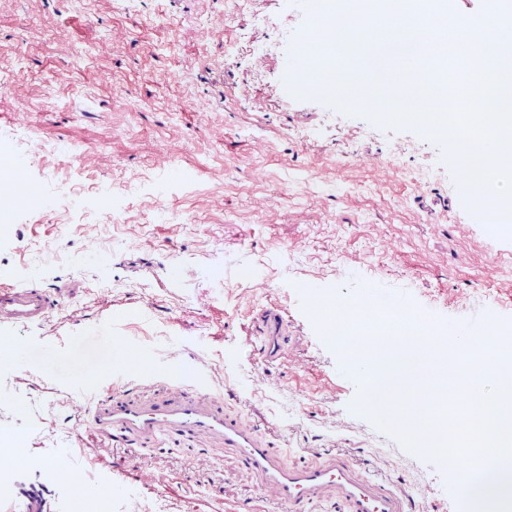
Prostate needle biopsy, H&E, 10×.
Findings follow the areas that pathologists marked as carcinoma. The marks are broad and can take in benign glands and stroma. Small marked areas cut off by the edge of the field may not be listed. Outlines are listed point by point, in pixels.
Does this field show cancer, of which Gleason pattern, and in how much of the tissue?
Benign prostatic tissue; no carcinoma.